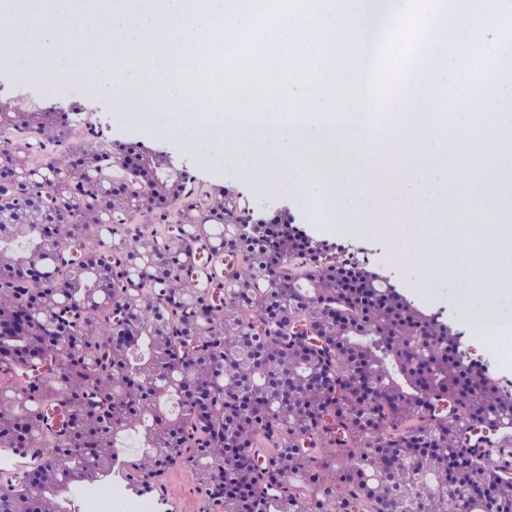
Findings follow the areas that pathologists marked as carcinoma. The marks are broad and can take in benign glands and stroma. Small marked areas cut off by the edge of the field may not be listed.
Prostate needle biopsy, H&E, 10×.
Diagnosis: prostatic adenocarcinoma
Gleason pattern 4: nearly all of the tissue
No cribriform glands.